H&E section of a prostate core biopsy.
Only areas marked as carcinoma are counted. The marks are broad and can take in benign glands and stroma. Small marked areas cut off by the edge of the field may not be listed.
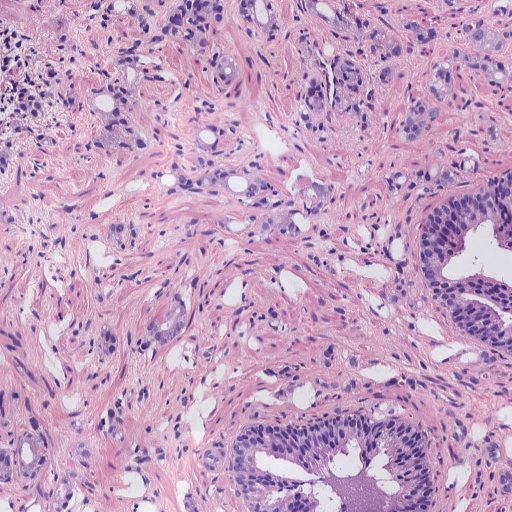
Diagnosis: adenocarcinoma
Gleason pattern 3: about 45% of the tissue